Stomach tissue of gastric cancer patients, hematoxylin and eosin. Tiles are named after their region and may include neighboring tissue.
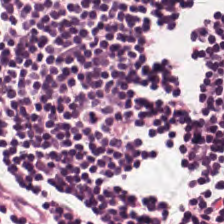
Lymphocyte aggregate.
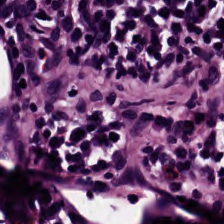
Lymphocyte aggregate.
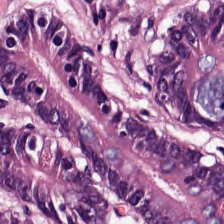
Tumor epithelium.
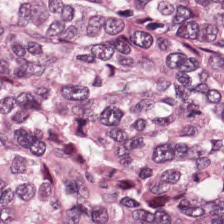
Tumor epithelium.